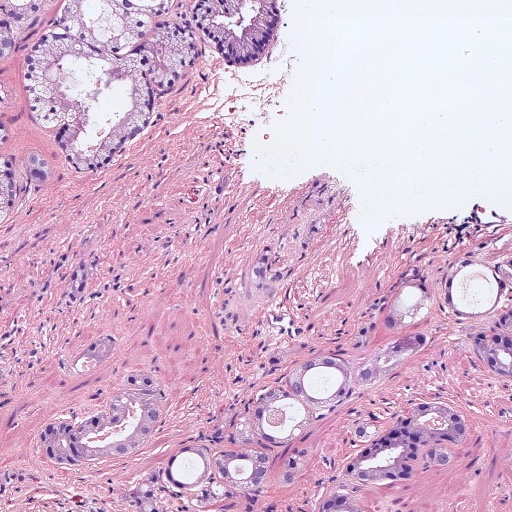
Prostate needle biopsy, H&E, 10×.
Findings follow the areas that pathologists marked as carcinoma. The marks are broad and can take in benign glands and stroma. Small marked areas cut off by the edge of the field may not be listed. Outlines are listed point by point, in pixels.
Diagnosis: prostatic adenocarcinoma
Gleason pattern 3: about 10% of the tissue
Pattern 3:
179,0 99,0 95,17 86,16 87,0 55,8 45,0 0,0 0,233 31,199 9,137 24,136 85,180 103,179 133,159 150,130 139,46